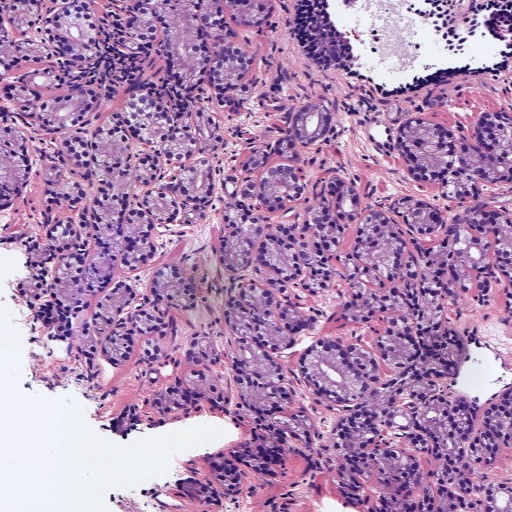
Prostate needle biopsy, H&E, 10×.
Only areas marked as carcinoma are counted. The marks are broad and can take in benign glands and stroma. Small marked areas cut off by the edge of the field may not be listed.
Adenocarcinoma of the prostate, Gleason pattern 4 in about 30% of the tissue.